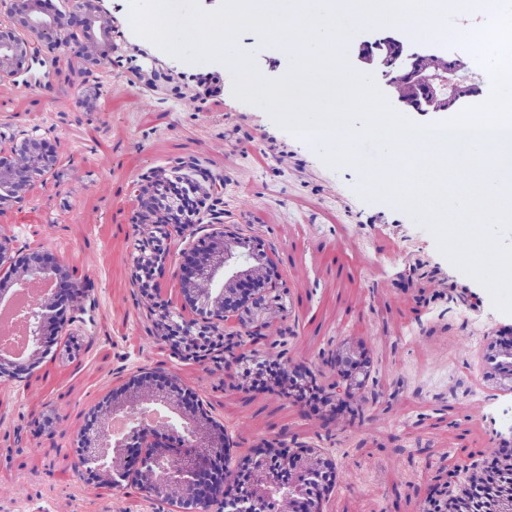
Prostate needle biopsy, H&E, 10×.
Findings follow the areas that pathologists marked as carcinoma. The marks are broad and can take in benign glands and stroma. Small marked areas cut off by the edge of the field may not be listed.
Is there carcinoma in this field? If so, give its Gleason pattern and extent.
Yes: adenocarcinoma, Gleason pattern 3.
Pattern 3 in about 40% of the tissue.